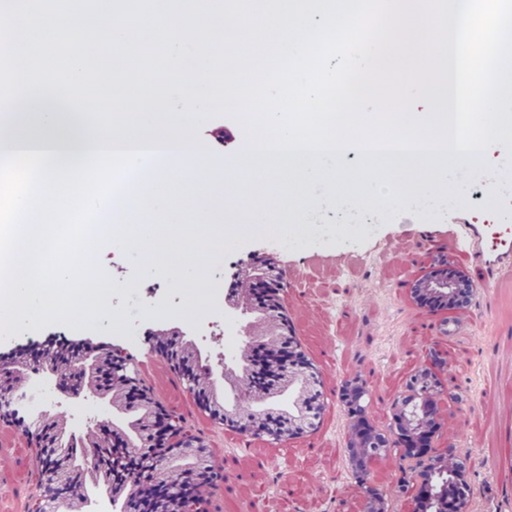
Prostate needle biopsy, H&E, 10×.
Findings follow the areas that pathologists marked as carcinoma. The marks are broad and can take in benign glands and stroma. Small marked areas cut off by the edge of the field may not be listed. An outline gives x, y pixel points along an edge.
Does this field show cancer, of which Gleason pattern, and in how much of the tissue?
Yes: adenocarcinoma, Gleason pattern 3.
Pattern 3 in about 10% of the tissue.
Pattern 3:
355,376 351,377 341,386 338,397 348,425 350,449 356,472 356,483 358,488 365,494 365,503 362,511 386,511 384,499 374,494 366,485 366,468 372,458 386,458 389,456 391,447 387,438 371,425 370,419 364,412 364,408 362,407 362,400 366,391 364,377
404,372 395,380 391,392 399,511 471,511 475,495 455,442 442,445 429,458 439,420 436,401 444,391 444,377 429,368
465,272 445,267 421,275 410,288 412,303 428,314 471,307 475,303 476,291